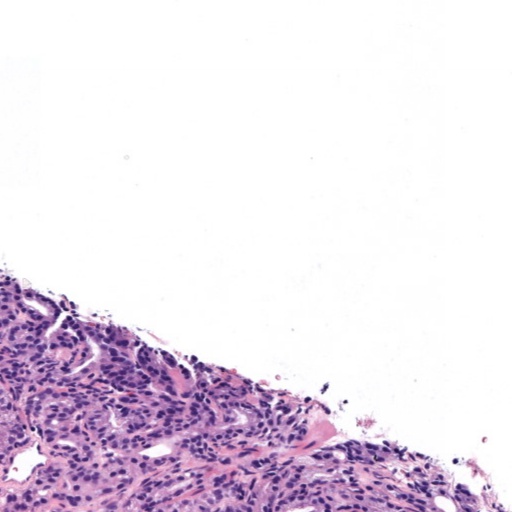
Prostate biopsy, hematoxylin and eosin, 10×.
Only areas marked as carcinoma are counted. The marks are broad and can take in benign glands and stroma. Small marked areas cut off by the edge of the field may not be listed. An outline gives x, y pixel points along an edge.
Diagnosis: prostatic adenocarcinoma
Gleason pattern 4: nearly all of the tissue
Pattern 4:
(0, 288) (0, 511) (488, 511) (398, 448)